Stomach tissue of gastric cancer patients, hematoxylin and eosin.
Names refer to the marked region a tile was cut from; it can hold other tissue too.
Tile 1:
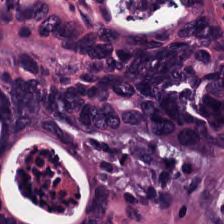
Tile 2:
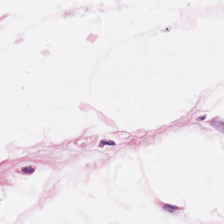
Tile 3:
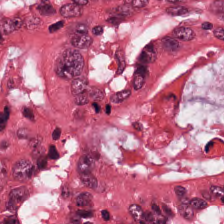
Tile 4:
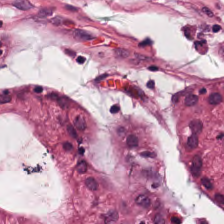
Tile 1: tumor epithelium.
Tile 2: adipose tissue.
Tile 3: tumor epithelium.
Tile 4: tumor epithelium.